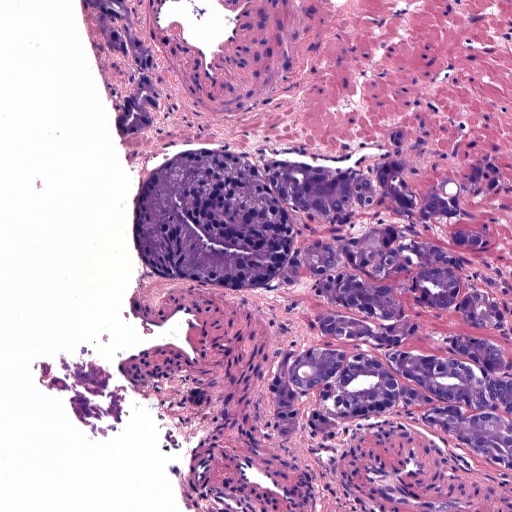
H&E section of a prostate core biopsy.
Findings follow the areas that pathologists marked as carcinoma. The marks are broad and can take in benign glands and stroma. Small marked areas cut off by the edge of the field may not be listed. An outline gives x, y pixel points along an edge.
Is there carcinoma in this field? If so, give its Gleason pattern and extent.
Yes: adenocarcinoma of the prostate, Gleason patterns 4, 5 and 3.
Pattern 4 in about 10%, pattern 5 in under 5% and pattern 3 in under 5% of the tissue.
Pattern 4:
303,246 303,257 316,272 310,292 334,304 318,314 318,334 330,341 374,346 439,404 422,414 422,422 511,473 511,375 502,373 508,362 499,348 503,338 511,340 511,302 498,303 483,288 474,288 459,303 472,325 471,336 441,336 448,342 453,358 446,362 410,355 398,349 417,332 419,324 416,318 402,316 405,306 396,292 397,274 428,264 457,268 463,262 404,238 388,226 337,243 316,238
Pattern 5:
417,204 415,198 403,194 392,185 392,180 401,175 407,166 402,161 401,149 404,142 404,133 400,129 394,130 391,134 394,147 393,155 390,159 384,161 374,175 375,178 372,182 365,175 354,180 345,174 339,174 331,178 319,168 296,165 295,163 274,161 261,167 266,182 287,208 293,211 315,212 325,219 333,220 340,226 349,224 356,216 357,209 370,205 378,196 376,194 378,188 394,196 406,208 411,210
293,349 284,352 275,377 269,386 269,391 275,403 276,424 274,430 279,436 291,436 299,426 299,410 295,407 297,395 289,383 289,378 286,376 286,365 294,353
Pattern 3:
288,368 291,384 316,386 328,411 341,417 384,415 392,412 399,401 396,378 371,351 358,350 345,359 336,347 312,346 299,354
416,271 408,284 409,291 416,300 437,311 452,307 460,296 461,285 452,271 437,267